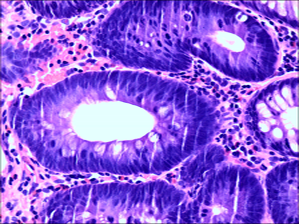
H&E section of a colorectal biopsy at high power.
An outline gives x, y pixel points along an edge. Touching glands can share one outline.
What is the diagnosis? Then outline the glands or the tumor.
Low-grade dysplasia (intraepithelial neoplasia).
Glands:
(15, 119) (19, 137) (49, 170) (137, 175) (168, 170) (208, 142) (215, 115) (183, 83) (99, 71) (26, 96)
(29, 0) (31, 5) (42, 15) (54, 18) (69, 17) (77, 14) (81, 10) (88, 12) (105, 1)
(263, 194) (246, 168) (231, 163) (208, 171) (186, 207) (178, 203) (182, 191) (156, 180) (58, 192) (47, 215) (49, 223) (259, 223)
(97, 35) (126, 66) (179, 71) (192, 54) (247, 81) (270, 75) (277, 54) (256, 20) (211, 0) (129, 0)
(221, 148) (213, 144) (208, 146) (194, 159) (186, 162) (182, 166) (179, 183) (182, 185) (191, 185) (201, 179) (200, 174) (204, 170) (222, 160) (223, 151)
(240, 0) (269, 17) (276, 16) (292, 25) (298, 24) (296, 0)
(290, 78) (264, 88) (251, 102) (245, 118) (264, 147) (270, 145) (281, 154) (298, 156) (298, 78)
(298, 161) (283, 163) (267, 173) (267, 200) (277, 223) (298, 223)